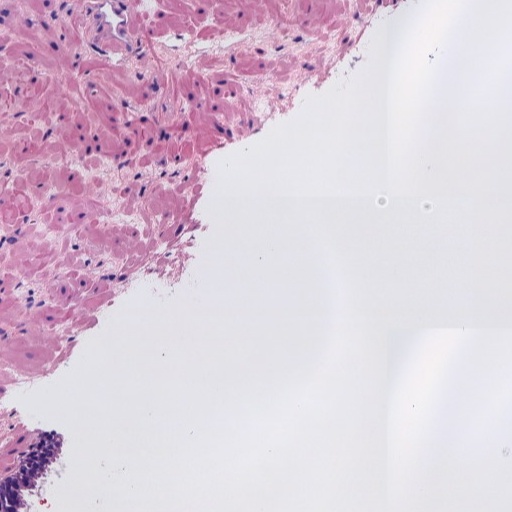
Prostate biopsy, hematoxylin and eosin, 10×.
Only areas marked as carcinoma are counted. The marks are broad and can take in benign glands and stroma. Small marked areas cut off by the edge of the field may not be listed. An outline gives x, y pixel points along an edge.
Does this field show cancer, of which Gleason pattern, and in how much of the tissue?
Benign prostatic tissue; no carcinoma.